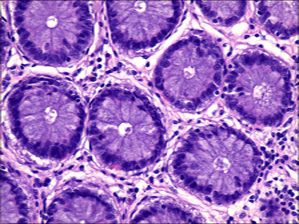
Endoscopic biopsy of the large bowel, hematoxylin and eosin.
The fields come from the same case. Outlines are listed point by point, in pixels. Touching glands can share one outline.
Glands in the picture above:
0,18 0,63 3,63 11,47 11,41 4,28 5,21 3,18
0,170 0,223 28,223 28,210 23,202 25,195 16,182
24,81 7,97 11,131 37,156 67,159 77,151 84,112 78,95 65,82 38,77
17,0 14,19 26,56 51,66 64,66 87,52 94,23 88,0
46,211 47,223 116,223 117,215 110,204 97,197 96,191 85,187 66,189 54,196
90,102 90,148 102,166 129,170 159,160 166,142 164,127 155,107 138,88 125,91 108,87
111,38 125,49 153,46 172,31 183,8 182,0 107,0
199,223 196,217 175,208 170,203 157,204 149,210 141,210 130,221 130,223
190,36 169,46 159,58 155,86 159,94 178,108 194,109 213,95 226,69 217,42
190,129 187,139 170,155 174,173 192,191 228,206 248,192 260,171 260,153 251,139 226,124
196,0 206,16 224,25 236,23 244,6 244,0
237,55 232,60 234,67 228,85 223,88 224,104 250,123 277,126 292,104 287,68 259,52
254,0 254,6 263,29 268,32 276,31 282,38 298,34 298,0
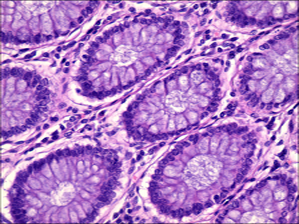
Glands in the picture above:
0,42 32,44 67,34 92,11 96,0 0,0
35,71 18,67 0,69 0,137 24,130 47,109 47,80
115,151 76,144 19,171 7,195 14,223 92,223 115,195 120,171
179,23 171,16 137,16 97,37 76,78 81,94 111,96 166,64 183,44
215,68 190,64 137,94 123,113 128,135 136,141 164,140 205,121 217,106
246,127 235,123 209,127 177,142 159,161 149,185 151,200 163,214 196,214 225,198 251,162 256,140
298,188 283,174 268,177 222,207 216,223 298,223
226,6 239,26 254,23 263,28 298,15 298,0 229,0
298,26 281,30 259,52 243,59 239,91 246,99 268,108 298,102
Impression: normal mucosa.